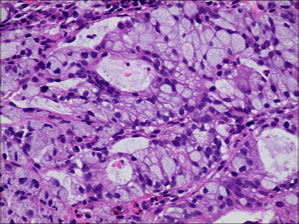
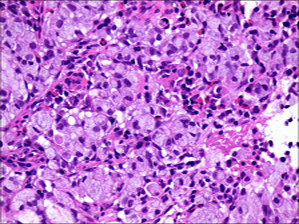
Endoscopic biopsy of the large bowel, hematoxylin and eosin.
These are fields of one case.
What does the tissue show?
Colorectal adenocarcinoma.